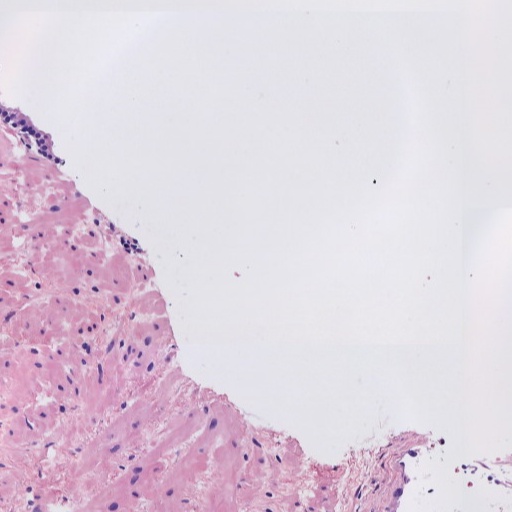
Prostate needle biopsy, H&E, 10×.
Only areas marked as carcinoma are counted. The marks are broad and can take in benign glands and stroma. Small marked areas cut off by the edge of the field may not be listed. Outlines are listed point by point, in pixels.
No carcinoma. Benign prostate.